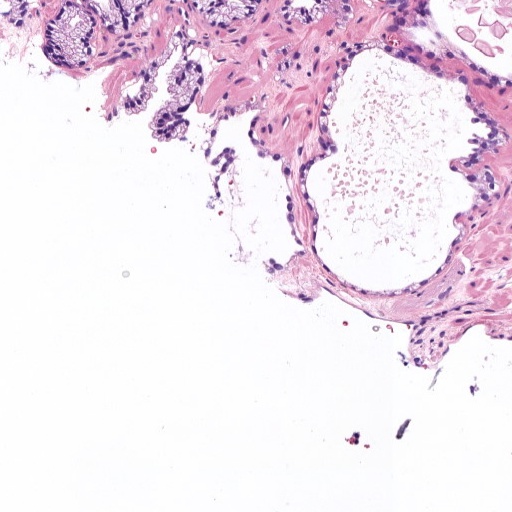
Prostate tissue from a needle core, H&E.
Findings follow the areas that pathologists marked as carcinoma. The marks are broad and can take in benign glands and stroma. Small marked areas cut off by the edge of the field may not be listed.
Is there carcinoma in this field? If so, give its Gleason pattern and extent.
Yes: adenocarcinoma, Gleason pattern 3.
Pattern 3 in about 90% of the tissue.